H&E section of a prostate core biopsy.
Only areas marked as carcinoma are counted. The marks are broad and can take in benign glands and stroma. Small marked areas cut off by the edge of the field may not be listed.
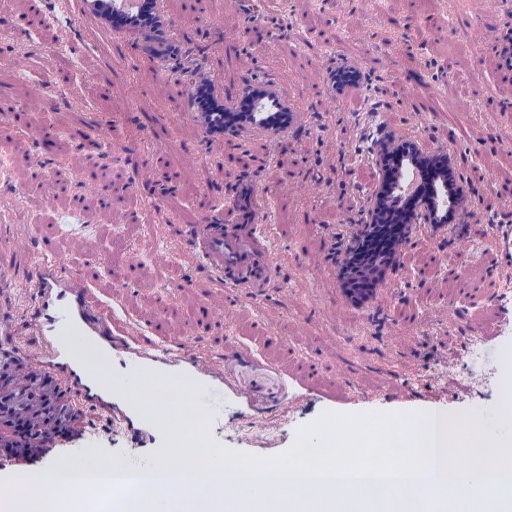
Diagnosis: adenocarcinoma
Gleason pattern 5: under 5% of the tissue